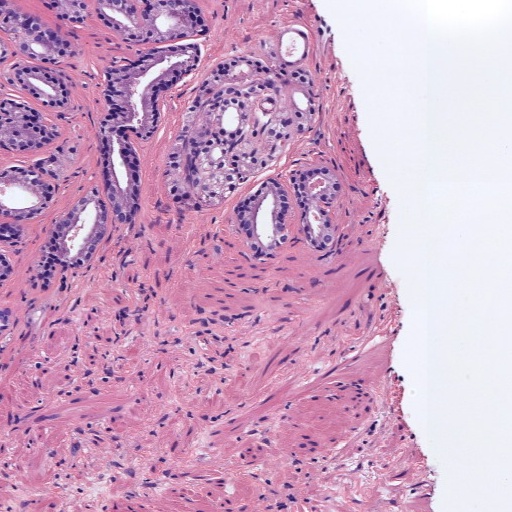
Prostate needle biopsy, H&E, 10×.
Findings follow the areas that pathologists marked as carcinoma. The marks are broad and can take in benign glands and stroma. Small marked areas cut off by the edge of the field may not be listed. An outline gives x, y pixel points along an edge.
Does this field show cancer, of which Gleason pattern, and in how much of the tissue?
Yes: adenocarcinoma of the prostate, Gleason patterns 3 and 4.
Pattern 3 in about 40% and pattern 4 in about 10% of the tissue.
Pattern 3:
202,0 0,0 0,446 123,310 211,265 347,243 351,196 328,161 268,174 205,220 168,225 144,208 140,169 168,98 211,40
189,511 180,494 170,490 160,489 127,490 124,493 113,493 112,495 104,496 99,501 96,501 85,507 82,511
Pattern 4:
320,77 301,68 278,70 241,47 208,61 186,90 163,139 163,187 171,201 207,213 261,172 298,153 323,114 326,94